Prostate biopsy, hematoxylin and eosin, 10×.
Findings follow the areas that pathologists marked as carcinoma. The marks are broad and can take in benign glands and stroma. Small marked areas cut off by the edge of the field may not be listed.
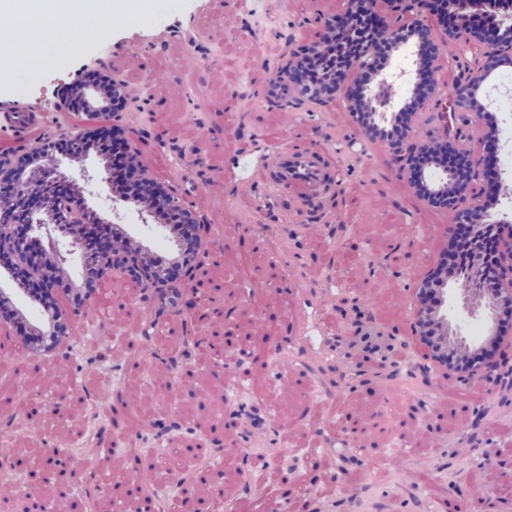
Benign prostatic tissue; no carcinoma.